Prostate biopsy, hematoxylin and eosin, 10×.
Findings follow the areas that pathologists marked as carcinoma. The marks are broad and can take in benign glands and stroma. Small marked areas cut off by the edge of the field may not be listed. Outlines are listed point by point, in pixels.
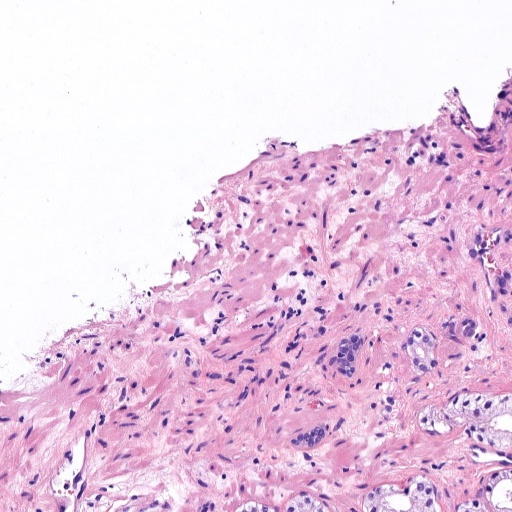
Adenocarcinoma of the prostate, Gleason pattern 3 in about 5% of the tissue.
Pattern 3:
511,469 490,475 472,502 461,503 451,511 441,510 439,490 421,475 410,475 400,483 367,487 354,498 353,506 357,511 511,511
408,331 403,338 402,355 418,374 434,403 423,404 416,410 414,419 418,431 437,440 472,437 501,455 511,456 511,426 505,425 505,419 511,418 511,394 461,391 442,372 438,340 421,326